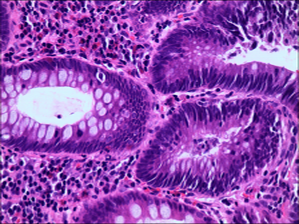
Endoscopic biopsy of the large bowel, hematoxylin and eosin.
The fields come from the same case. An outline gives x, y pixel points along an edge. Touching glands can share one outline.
Epithelium in the picture above:
(0, 0) (0, 51) (2, 51) (8, 40) (10, 16) (8, 7) (3, 0)
(0, 65) (0, 142) (9, 148) (90, 153) (141, 142) (149, 105) (131, 79) (72, 58)
(83, 219) (85, 223) (216, 223) (195, 208) (154, 195) (134, 193) (104, 198) (88, 210)
(280, 112) (259, 98) (229, 100) (220, 110) (182, 104) (156, 133) (136, 175) (152, 187) (180, 184) (208, 194) (238, 188) (276, 155)
(143, 10) (151, 14) (160, 14) (167, 10) (186, 11) (187, 0) (146, 0)
(156, 48) (150, 71) (160, 91) (202, 84) (279, 95) (298, 116) (298, 0) (203, 3) (199, 27) (185, 25)
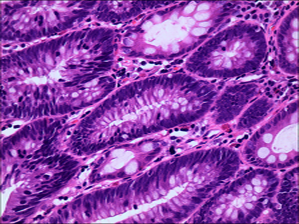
Epithelium in the picture above:
(0, 37) (28, 40) (80, 21) (95, 0) (0, 0)
(115, 33) (86, 28) (0, 57) (0, 117) (61, 114) (96, 102) (114, 85) (104, 72) (112, 63)
(58, 121) (31, 122) (0, 141) (0, 223) (22, 223) (77, 170) (74, 158) (57, 153)
(239, 160) (229, 148) (194, 151) (133, 180) (83, 195) (37, 223) (178, 223) (234, 173)
(212, 86) (204, 86) (183, 74) (132, 82) (86, 117) (70, 136) (68, 145) (76, 154) (90, 154) (115, 141) (194, 120) (211, 104)
(165, 142) (160, 139) (146, 139) (136, 144) (115, 147) (98, 161) (90, 173) (90, 181) (122, 177) (134, 172) (157, 155)
(98, 19) (103, 21) (126, 19) (138, 14) (143, 8) (161, 6) (173, 0) (102, 0) (98, 7)
(239, 0) (186, 0) (126, 27) (122, 48) (148, 58) (180, 55) (199, 44)
(263, 33) (256, 25) (244, 25) (239, 21) (207, 41) (186, 67) (198, 75) (214, 77) (239, 75) (257, 68) (266, 47)
(276, 175) (267, 170) (246, 174) (221, 189) (186, 223) (250, 223) (268, 205)
(257, 86) (254, 83) (226, 87) (214, 109) (213, 117) (216, 122) (222, 123) (234, 117) (257, 92)
(271, 101) (262, 97) (254, 102) (244, 112) (239, 121) (238, 128) (248, 127) (259, 122) (272, 109)
(298, 100) (289, 104) (252, 136) (244, 148) (248, 162) (269, 167) (284, 167) (298, 162)
(298, 168) (294, 168) (283, 176) (281, 191) (278, 195) (278, 201) (282, 207) (275, 214) (276, 218) (270, 223) (298, 223)
(298, 8) (292, 10) (278, 28) (279, 65) (289, 73) (298, 73)
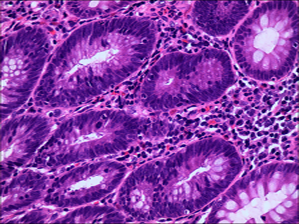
Epithelium in the picture above:
(42, 26) (21, 28) (0, 42) (0, 119) (26, 100) (50, 51)
(47, 118) (21, 116) (0, 126) (0, 179) (9, 175) (40, 144) (51, 125)
(44, 174) (23, 170) (10, 183) (1, 187) (0, 214) (37, 199) (47, 183)
(47, 215) (39, 209) (28, 212) (23, 217) (8, 223) (43, 223)
(152, 22) (133, 15) (74, 31) (42, 76) (36, 104) (78, 105) (124, 79) (149, 56) (156, 32)
(167, 124) (164, 120) (151, 122) (123, 111) (83, 113) (63, 124) (40, 149) (35, 161) (61, 165) (81, 158) (115, 153) (135, 140) (139, 133) (145, 138) (165, 135)
(125, 167) (117, 162) (77, 167) (53, 183) (45, 202) (66, 206) (99, 198) (119, 183)
(126, 223) (120, 214) (107, 206) (82, 207) (51, 223)
(66, 7) (73, 14) (87, 18) (117, 9) (136, 0) (66, 0)
(240, 158) (221, 138) (201, 140) (141, 166) (119, 190) (119, 202) (139, 220) (179, 216) (221, 191) (241, 168)
(228, 56) (216, 48) (206, 48) (196, 55) (163, 56) (144, 78) (145, 105) (166, 111) (177, 105) (214, 100) (232, 82)
(192, 20) (198, 28) (211, 35) (224, 34) (247, 11) (244, 0) (196, 0)
(298, 164) (257, 168) (217, 200) (207, 223) (298, 223)
(291, 0) (262, 4) (237, 31) (235, 56) (248, 75) (261, 80) (281, 77) (290, 67) (298, 48) (298, 6)
Impression: low-grade dysplasia (intraepithelial neoplasia).